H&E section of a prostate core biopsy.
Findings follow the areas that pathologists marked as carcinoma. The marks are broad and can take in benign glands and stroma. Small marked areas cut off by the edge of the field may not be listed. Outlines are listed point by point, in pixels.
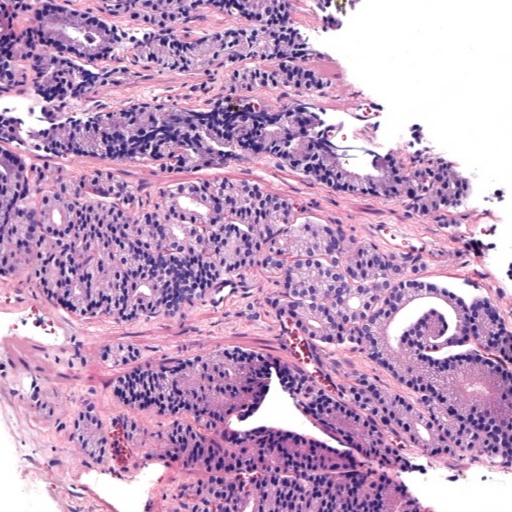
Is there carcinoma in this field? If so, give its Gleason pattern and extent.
Yes: adenocarcinoma, Gleason pattern 4.
Pattern 4 in about 75% of the tissue.
Pattern 4:
11,0 16,28 39,40 28,90 41,108 95,97 121,62 176,76 231,70 202,113 135,105 32,133 52,157 133,158 182,177 126,183 100,166 73,175 0,145 0,284 30,270 64,321 122,328 101,364 132,409 223,427 260,408 269,365 310,420 379,465 412,471 381,463 472,448 511,461 511,345 493,302 421,276 383,276 452,268 465,254 351,243 332,222 301,216 272,181 227,170 223,147 253,149 332,189 400,198 409,219 460,204 467,186 456,167 403,147 381,157 378,176 344,176 331,146 304,134 320,122 306,106 331,81 283,60 319,49 272,0
74,416 74,446 100,469 122,458 117,428 135,458 190,474 177,485 189,511 426,511 396,480 319,441 236,437 182,421 142,426 86,394